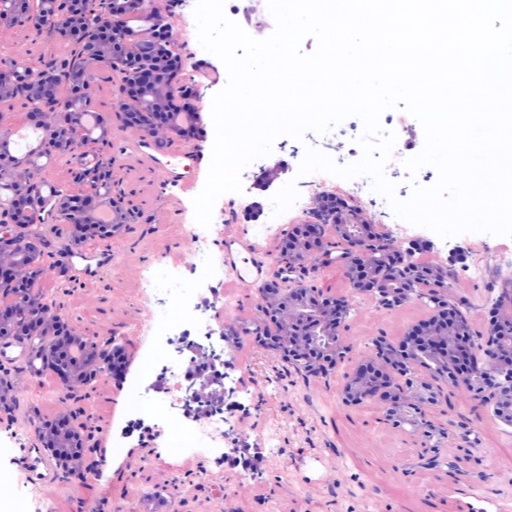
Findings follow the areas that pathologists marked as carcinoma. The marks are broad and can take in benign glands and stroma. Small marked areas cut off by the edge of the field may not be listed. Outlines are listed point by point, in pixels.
Prostate needle biopsy, H&E, 10×.
Adenocarcinoma of the prostate, Gleason pattern 4 in about 55% of the tissue.
Cribriform pattern: absent.
Pattern 4:
190,0 0,0 0,422 71,483 87,481 131,381 131,350 105,347 77,311 83,252 127,241 147,132 184,150 204,132
323,190 310,205 313,217 277,245 270,275 257,289 257,313 226,322 227,347 243,349 250,336 264,355 281,356 308,384 340,378 347,385 341,406 383,407 367,418 368,428 423,444 416,460 397,465 400,480 438,468 492,487 497,470 483,432 443,392 465,389 491,399 497,423 511,432 511,279 495,290 483,336 462,305 453,271 425,260 396,230 375,221 369,204 338,186